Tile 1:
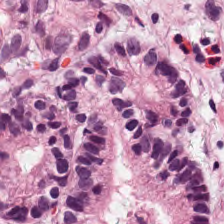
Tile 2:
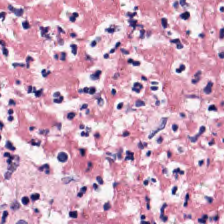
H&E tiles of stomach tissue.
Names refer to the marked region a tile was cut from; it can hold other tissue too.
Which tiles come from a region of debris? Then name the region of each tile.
Tile 2.
Tile 1: tumor epithelium.
Tile 2: debris.